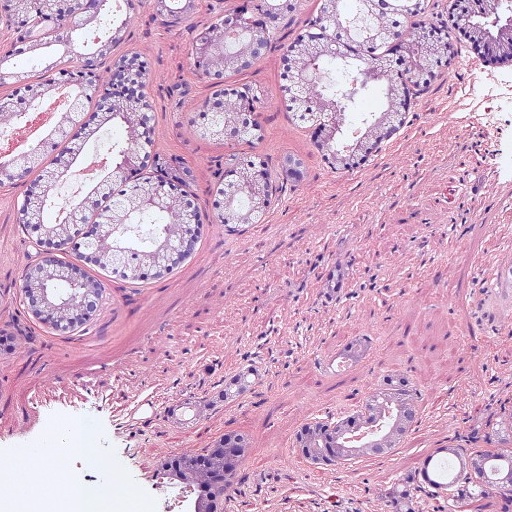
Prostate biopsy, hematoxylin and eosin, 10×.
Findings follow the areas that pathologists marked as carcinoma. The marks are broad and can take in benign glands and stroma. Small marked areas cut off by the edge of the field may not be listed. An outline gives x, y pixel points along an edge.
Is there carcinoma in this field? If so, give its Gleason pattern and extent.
Yes: adenocarcinoma of the prostate, Gleason pattern 3.
Pattern 3 in about 40% of the tissue.
Pattern 3:
(0, 301) (61, 346) (280, 215) (269, 135) (341, 180) (375, 170) (406, 130) (395, 46) (435, 0) (0, 0)